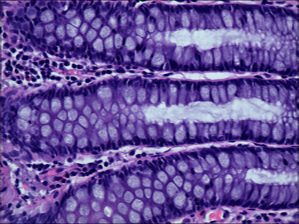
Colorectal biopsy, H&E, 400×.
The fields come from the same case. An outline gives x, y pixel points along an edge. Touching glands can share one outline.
Glands in the picture above:
0,97 0,136 33,152 88,154 167,141 298,143 298,79 112,76
15,15 36,50 157,71 298,74 298,14 280,6 22,0
298,148 196,148 68,184 25,223 164,223 206,206 295,208
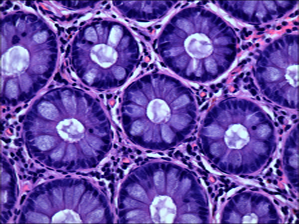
Glands in the picture above:
41,16 0,18 0,104 15,105 31,98 52,73 56,40
17,223 112,223 112,214 102,192 86,179 61,178 33,188 21,205
74,87 52,89 32,101 23,121 29,155 63,173 95,166 112,141 99,103
93,22 74,34 72,66 81,80 89,86 116,87 130,76 139,63 136,42 129,31 117,22
113,0 114,5 124,16 135,19 138,21 147,21 153,18 160,17 176,1 176,0
122,183 118,196 121,223 208,223 207,198 187,169 170,162 148,163 134,169
146,75 125,90 122,105 124,131 141,146 172,149 190,135 196,119 195,95 168,75
195,6 175,14 157,44 170,69 200,83 214,80 230,66 238,38 219,17
227,98 210,107 200,140 212,166 226,173 247,174 272,156 273,122 257,104
217,0 231,17 250,24 279,17 298,3 298,0
220,214 221,223 280,223 269,200 251,190 233,194
284,34 258,56 256,77 271,100 298,109 298,35
The tissue shows benign colorectal glands without dysplasia.